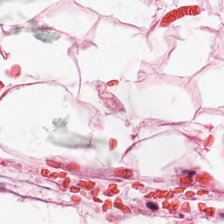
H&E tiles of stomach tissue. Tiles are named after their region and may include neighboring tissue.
Tissue type: adipose tissue.